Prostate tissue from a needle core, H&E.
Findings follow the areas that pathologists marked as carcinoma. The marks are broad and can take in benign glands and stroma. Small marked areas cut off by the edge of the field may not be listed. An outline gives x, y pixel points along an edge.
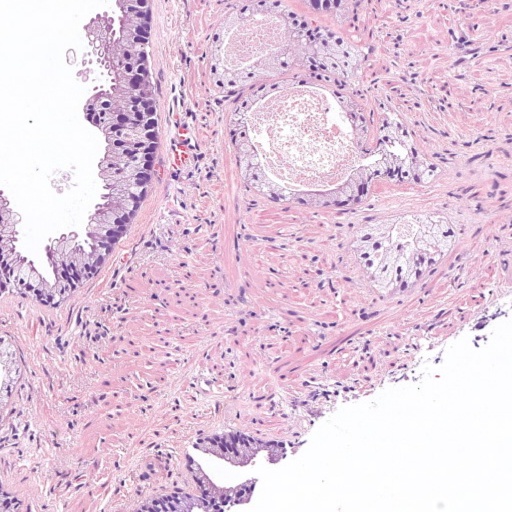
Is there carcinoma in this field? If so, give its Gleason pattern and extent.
Yes: adenocarcinoma, Gleason pattern 3.
Pattern 3 in about 25% of the tissue.
Pattern 3:
0,324 1,434 28,411 41,372 42,358 29,335
216,4 191,65 235,196 360,295 395,302 429,284 463,239 452,172 420,145 375,53 290,0